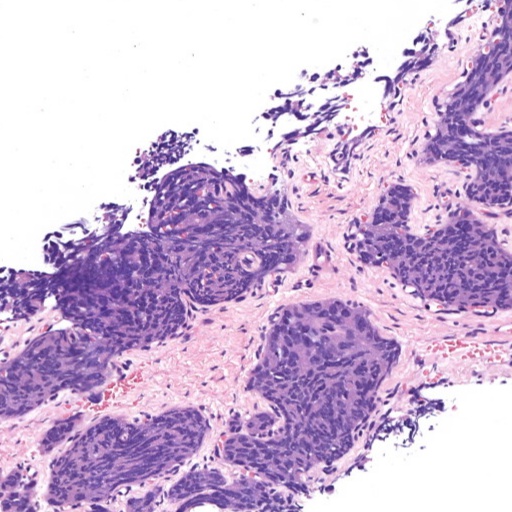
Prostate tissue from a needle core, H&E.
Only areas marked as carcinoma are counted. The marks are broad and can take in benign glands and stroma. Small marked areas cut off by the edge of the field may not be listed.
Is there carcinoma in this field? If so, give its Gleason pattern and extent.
Yes: adenocarcinoma, Gleason pattern 5.
Pattern 5 in about 55% of the tissue.